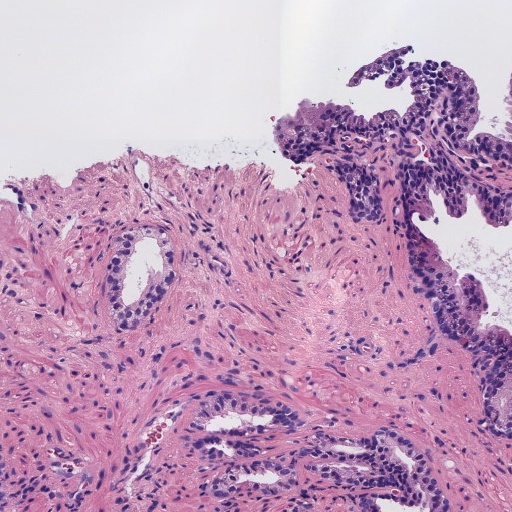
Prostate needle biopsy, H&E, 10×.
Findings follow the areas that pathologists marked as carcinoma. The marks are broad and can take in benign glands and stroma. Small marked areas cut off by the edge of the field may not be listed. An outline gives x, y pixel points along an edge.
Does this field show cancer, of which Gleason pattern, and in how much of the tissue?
Benign prostatic tissue; no carcinoma.